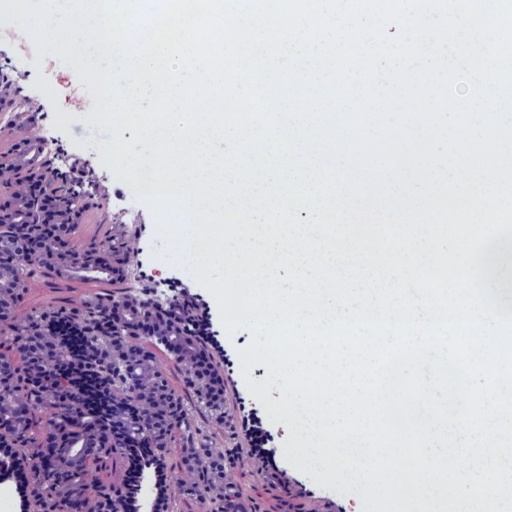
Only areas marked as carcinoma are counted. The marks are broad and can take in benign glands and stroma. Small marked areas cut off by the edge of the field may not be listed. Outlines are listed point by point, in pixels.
Prostate tissue from a needle core, H&E.
Adenocarcinoma, Gleason pattern 4 in about 45% of the tissue.
Pattern 4:
39,133 0,154 0,441 27,454 39,511 109,511 121,471 79,407 60,357 43,338 36,307 59,294 92,296 122,288 134,268 135,242 109,196 52,134